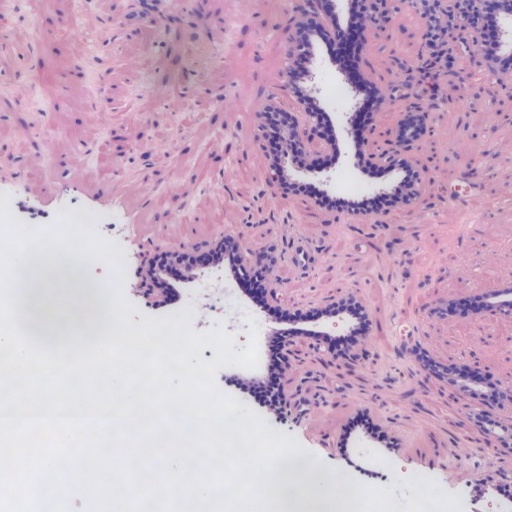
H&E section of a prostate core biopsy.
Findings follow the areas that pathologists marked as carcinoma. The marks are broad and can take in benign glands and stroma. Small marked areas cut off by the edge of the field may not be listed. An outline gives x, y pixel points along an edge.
Benign prostatic tissue; no carcinoma.